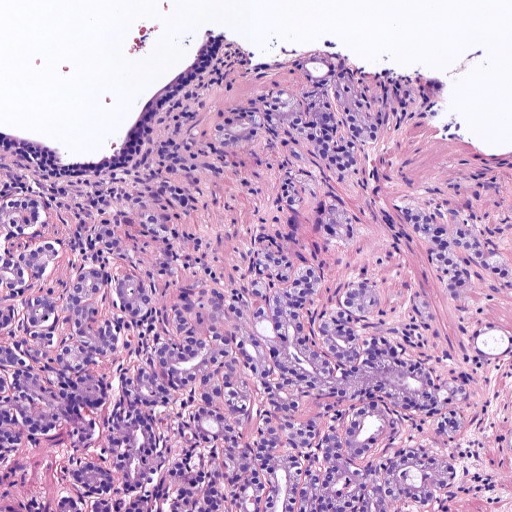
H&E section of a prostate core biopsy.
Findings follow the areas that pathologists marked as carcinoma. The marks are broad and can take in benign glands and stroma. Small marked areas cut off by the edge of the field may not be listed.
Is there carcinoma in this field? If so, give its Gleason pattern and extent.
Yes: prostatic adenocarcinoma, Gleason pattern 4.
Pattern 4 in about 65% of the tissue.
Cribriform pattern: absent.